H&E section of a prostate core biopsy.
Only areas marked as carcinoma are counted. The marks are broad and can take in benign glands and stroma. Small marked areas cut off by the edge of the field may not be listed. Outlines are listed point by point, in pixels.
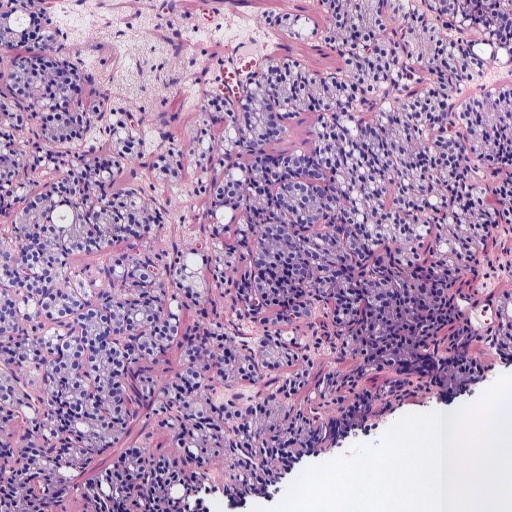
Adenocarcinoma of the prostate, Gleason pattern 4 in nearly all of the tissue.
Cribriform pattern: absent.
Pattern 4:
0,0 0,511 181,511 511,344 511,0